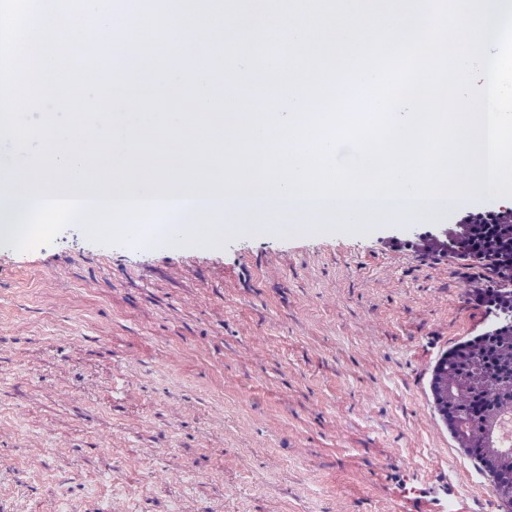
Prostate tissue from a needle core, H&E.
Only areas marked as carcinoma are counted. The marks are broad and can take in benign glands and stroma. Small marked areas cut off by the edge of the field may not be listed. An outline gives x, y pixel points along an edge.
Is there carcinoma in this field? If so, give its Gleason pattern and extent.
Yes: adenocarcinoma, Gleason pattern 4.
Pattern 4 in about 5% of the tissue.
Pattern 4:
(511, 321) (491, 335) (453, 346) (432, 373) (445, 434) (487, 496) (511, 511)